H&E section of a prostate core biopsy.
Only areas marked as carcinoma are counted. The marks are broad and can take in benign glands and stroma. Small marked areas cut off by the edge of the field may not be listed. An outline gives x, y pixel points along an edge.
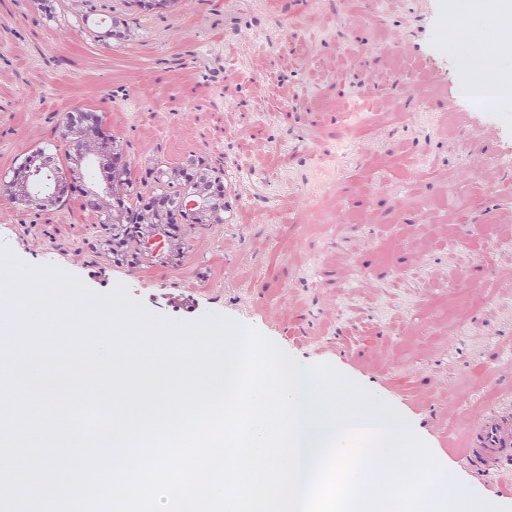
Prostatic adenocarcinoma, Gleason pattern 4 in about 15% and pattern 3 in under 5% of the tissue.
No cribriform glands.
Pattern 4:
24,0 36,8 46,28 74,32 98,52 120,49 124,42 144,42 149,32 140,16 161,14 188,0 59,0 64,7 55,0
64,112 55,123 52,140 68,170 73,197 81,198 96,217 98,228 89,236 93,256 126,274 156,265 176,272 187,255 182,222 200,231 217,228 233,217 227,178 222,170 203,165 197,152 180,163 166,161 155,150 147,152 131,204 129,149 122,135 106,129 106,110 81,107
Pattern 3:
50,144 38,145 20,158 8,172 5,191 18,207 50,211 68,194 67,178 57,153